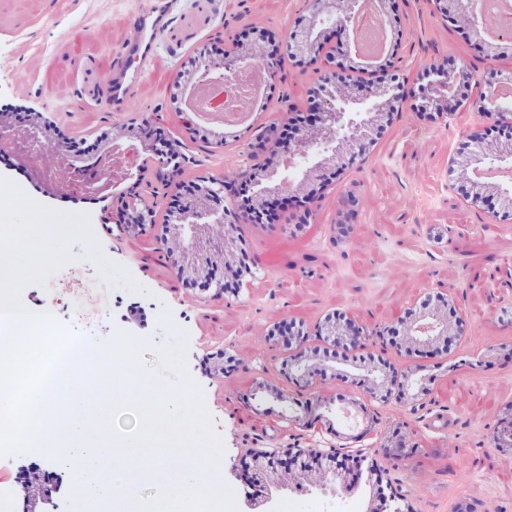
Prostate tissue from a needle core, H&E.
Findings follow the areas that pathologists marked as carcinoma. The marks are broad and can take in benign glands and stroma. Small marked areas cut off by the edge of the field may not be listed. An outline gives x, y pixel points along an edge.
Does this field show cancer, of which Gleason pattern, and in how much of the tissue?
Yes: adenocarcinoma, Gleason pattern 3.
Pattern 3 in about 55% of the tissue.
Pattern 3:
511,0 429,0 443,32 476,57 437,56 420,70 399,65 399,0 323,0 287,36 255,26 238,46 215,41 188,56 173,81 170,110 178,119 171,125 68,135 27,106 0,108 0,167 46,198 77,205 131,195 148,160 170,198 160,220 170,272 188,295 223,293 234,303 262,263 241,221 279,228 282,212 314,203 360,167 409,108 441,125 473,91 485,128 446,152 439,184 449,203 503,227 511,221
490,511 490,475 511,453 511,342 482,341 511,330 511,307 490,307 482,327 472,332 440,288 374,323 353,326 331,307 318,309 307,323 275,321 258,338 274,365 226,349 203,357 199,372 220,386 264,376 285,381 260,382 239,401 260,428 322,434 344,449 378,432 387,449 413,464 434,460 449,445 464,449 477,467 475,496 444,511